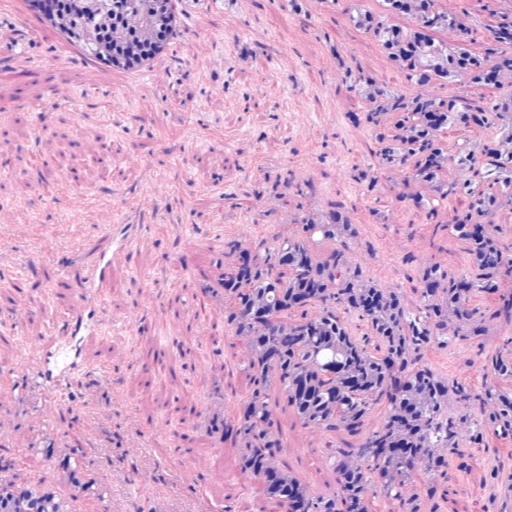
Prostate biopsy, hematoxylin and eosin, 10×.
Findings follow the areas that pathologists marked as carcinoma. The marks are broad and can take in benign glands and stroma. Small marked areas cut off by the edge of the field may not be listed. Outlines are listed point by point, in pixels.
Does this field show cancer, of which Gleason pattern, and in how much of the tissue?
Yes: prostatic adenocarcinoma, Gleason pattern 5.
Pattern 5 in about 5% of the tissue.
Pattern 5:
265,346 256,356 257,388 247,396 239,414 242,443 237,464 240,478 246,482 266,480 264,497 270,501 286,501 293,511 343,511 334,499 319,498 310,492 295,471 287,470 281,462 285,445 276,433 275,411 271,404 276,364 281,390 289,408 297,415 301,429 322,427 327,434 359,434 367,426 368,409 336,384 318,390 317,373 312,368 291,372 289,357 275,345
380,29 377,39 387,50 386,59 390,62 395,61 405,68 405,76 410,85 426,87 433,77 451,85 464,82 465,70 459,68 472,61 471,51 426,31 416,31 399,22 390,22